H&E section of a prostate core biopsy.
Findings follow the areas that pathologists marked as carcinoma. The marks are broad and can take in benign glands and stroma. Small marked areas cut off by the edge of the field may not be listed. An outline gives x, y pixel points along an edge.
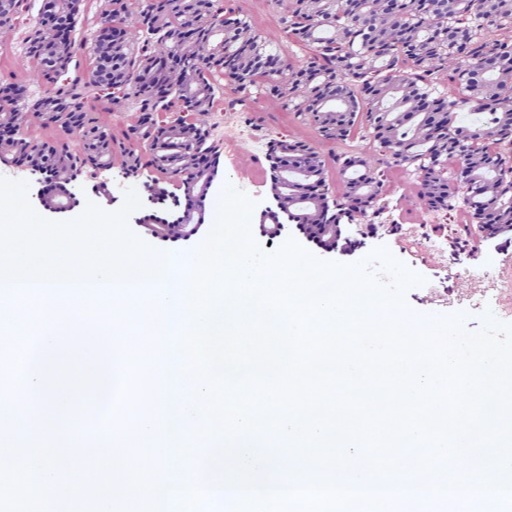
Diagnosis: adenocarcinoma
Gleason pattern 4: nearly all of the tissue
Cribriform pattern: absent.
Pattern 4:
(0, 0) (0, 170) (32, 176) (52, 215) (82, 203) (78, 182) (110, 208) (115, 181) (139, 180) (145, 211) (131, 221) (163, 244) (195, 236) (227, 127) (274, 70) (256, 23) (219, 0)
(258, 0) (297, 79) (270, 142) (330, 255) (391, 241) (411, 264) (511, 282) (511, 0)